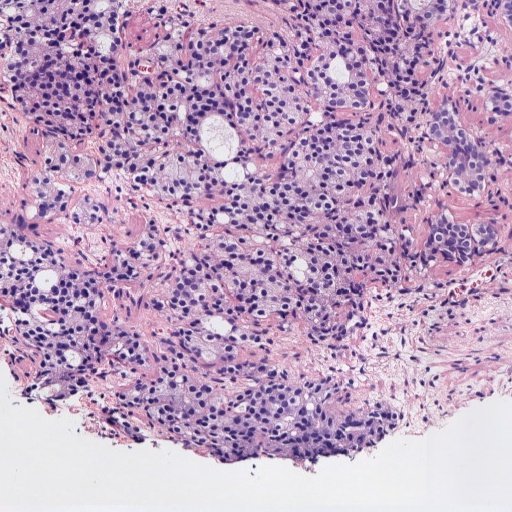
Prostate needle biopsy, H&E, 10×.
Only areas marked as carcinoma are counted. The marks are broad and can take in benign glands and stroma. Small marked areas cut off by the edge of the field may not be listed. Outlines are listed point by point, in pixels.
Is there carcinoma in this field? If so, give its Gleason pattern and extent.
Yes: adenocarcinoma of the prostate, Gleason pattern 4.
Pattern 4 in about 85% of the tissue.
Pattern 4:
(0, 0) (13, 365) (117, 409) (201, 414) (260, 458) (320, 458) (405, 419) (389, 291) (473, 281) (507, 256) (502, 226) (433, 182) (448, 167) (511, 199) (502, 142) (458, 117) (477, 103) (511, 123) (511, 77) (453, 38) (454, 24) (487, 34) (492, 0) (489, 24) (488, 0)